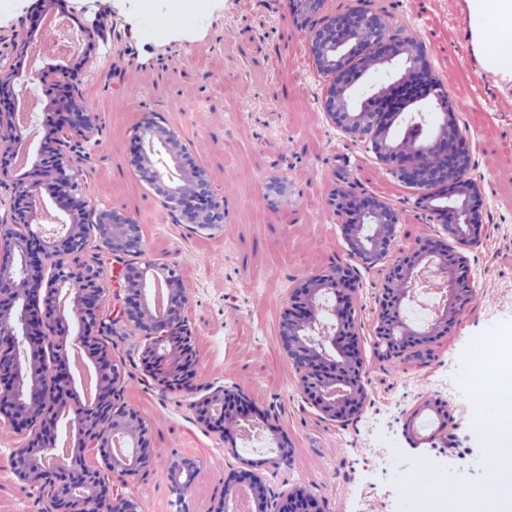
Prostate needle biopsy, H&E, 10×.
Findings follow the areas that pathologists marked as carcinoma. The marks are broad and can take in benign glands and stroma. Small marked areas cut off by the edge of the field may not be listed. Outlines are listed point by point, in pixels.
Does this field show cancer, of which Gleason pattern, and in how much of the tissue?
Yes: adenocarcinoma, Gleason pattern 3.
Pattern 3 in about 60% of the tissue.
Pattern 3:
43,0 0,77 0,190 7,194 0,404 9,431 24,434 11,460 14,484 27,490 42,480 50,511 143,511 140,466 163,457 173,462 172,495 182,508 218,479 217,511 328,511 299,485 300,457 378,400 382,369 460,335 478,294 487,188 469,182 472,139 457,98 432,69 428,42 410,28 387,34 370,0 279,0 310,57 318,113 356,142 429,235 398,262 392,204 339,152 331,168 338,192 323,207 339,222 344,255 359,272 349,284 328,257 323,276 300,278 278,312 298,383 327,432 312,442 293,433 253,384 194,377 199,333 186,286 146,247 155,218 199,242 231,229 230,199 203,144 170,116 140,115 128,138 141,194 132,215 90,205 72,182 64,132 97,141 100,128 76,95 101,41 109,46 117,23 106,8 88,14